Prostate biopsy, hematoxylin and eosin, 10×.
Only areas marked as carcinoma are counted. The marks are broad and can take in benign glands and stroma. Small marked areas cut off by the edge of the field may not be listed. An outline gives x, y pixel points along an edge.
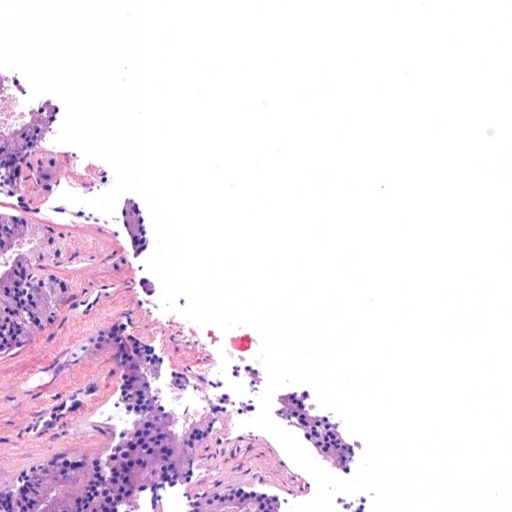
Diagnosis: adenocarcinoma of the prostate
Gleason pattern 4: about 30% of the tissue
Cribriform pattern: absent.
Pattern 4:
133,330 126,336 115,375 91,403 112,422 112,436 98,446 40,459 30,477 14,489 0,486 0,511 121,511 144,490 179,483 183,459 172,416
12,209 0,210 0,352 24,342 61,314 66,286 31,245 20,215
190,511 281,511 281,506 267,491 224,488 209,494